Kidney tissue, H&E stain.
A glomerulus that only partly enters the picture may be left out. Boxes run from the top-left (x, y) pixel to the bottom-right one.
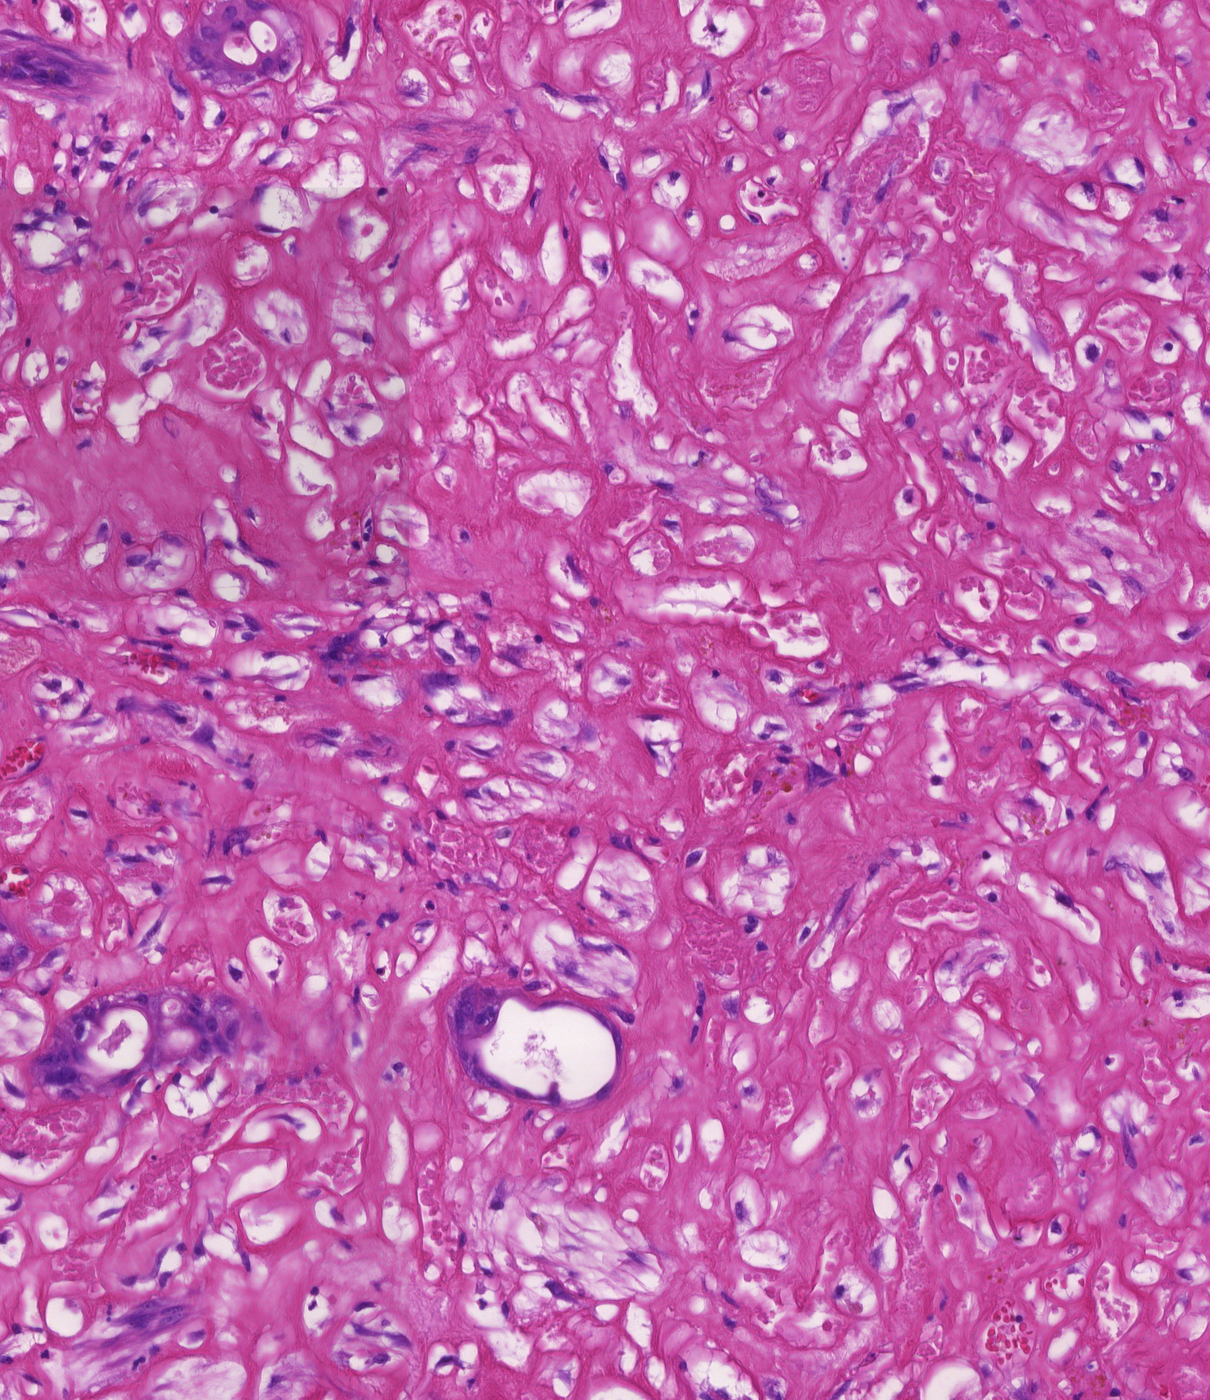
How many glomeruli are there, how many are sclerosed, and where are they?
This field holds no glomerulus.